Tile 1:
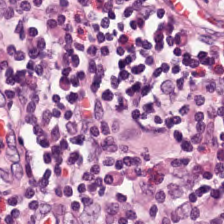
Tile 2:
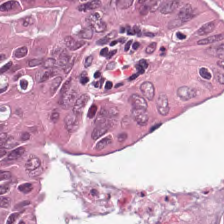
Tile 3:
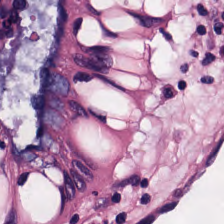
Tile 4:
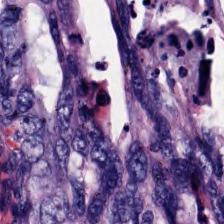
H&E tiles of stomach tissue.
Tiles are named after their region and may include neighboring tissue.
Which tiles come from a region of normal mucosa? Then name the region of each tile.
Tile 3.
Tile 1: lymphocyte aggregate.
Tile 2: tumor epithelium.
Tile 3: normal mucosa.
Tile 4: tumor epithelium.